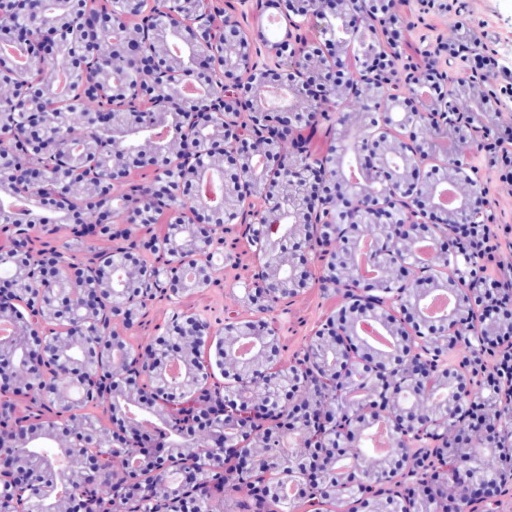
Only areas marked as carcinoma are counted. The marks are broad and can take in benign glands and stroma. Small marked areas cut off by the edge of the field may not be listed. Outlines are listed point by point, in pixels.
H&E section of a prostate core biopsy.
Adenocarcinoma, Gleason pattern 4 in nearly all of the tissue.
Pattern 4:
0,0 0,511 511,511 511,111 459,4